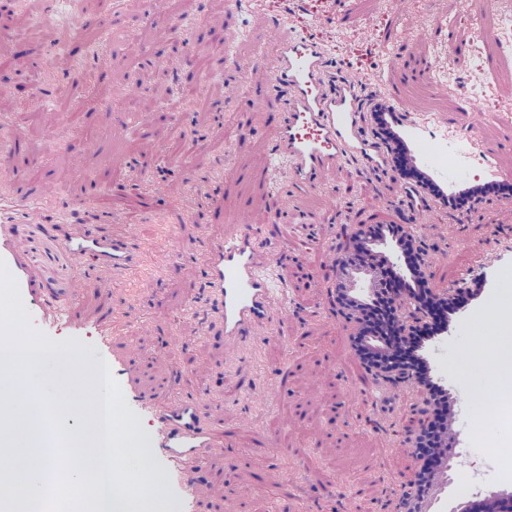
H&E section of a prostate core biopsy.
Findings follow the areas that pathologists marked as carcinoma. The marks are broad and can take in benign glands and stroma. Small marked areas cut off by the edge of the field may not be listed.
Benign prostatic tissue; no carcinoma.